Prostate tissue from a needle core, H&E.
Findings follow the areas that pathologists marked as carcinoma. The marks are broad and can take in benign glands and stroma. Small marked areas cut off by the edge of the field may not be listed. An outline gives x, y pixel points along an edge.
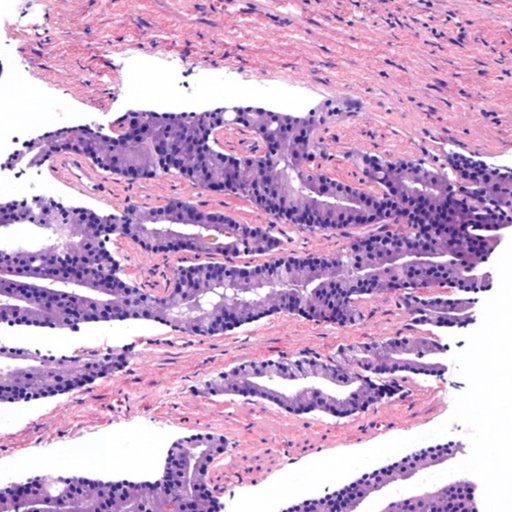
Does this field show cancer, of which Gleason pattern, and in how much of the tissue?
Yes: adenocarcinoma of the prostate, Gleason pattern 4.
Pattern 4 in under 5% of the tissue.
No cribriform glands.
Pattern 4:
(223, 444) (198, 429) (178, 429) (164, 450) (158, 476) (97, 489) (86, 501) (63, 511) (220, 511) (210, 492) (209, 472)
(482, 511) (477, 490) (463, 478) (454, 478) (433, 489) (393, 498) (384, 505) (382, 511)